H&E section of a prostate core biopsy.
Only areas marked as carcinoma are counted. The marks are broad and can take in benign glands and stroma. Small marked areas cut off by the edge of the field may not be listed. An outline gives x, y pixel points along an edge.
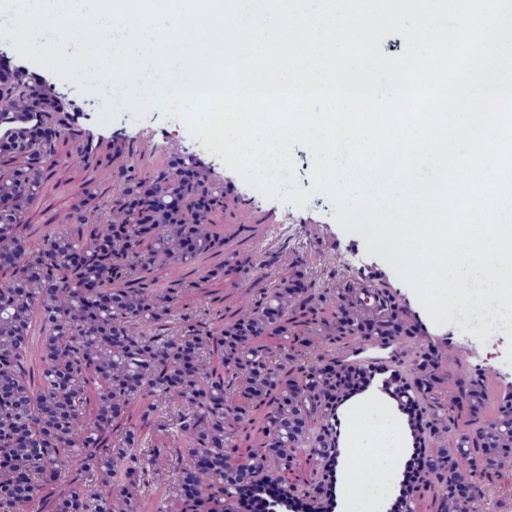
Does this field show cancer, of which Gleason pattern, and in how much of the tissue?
Yes: prostatic adenocarcinoma, Gleason pattern 5.
Pattern 5 in about 60% of the tissue.
Pattern 5:
198,171 165,170 97,227 39,252 38,278 50,308 39,409 29,393 26,356 38,298 31,290 0,289 0,511 143,511 147,428 172,443 221,419 177,470 166,511 237,511 229,494 240,479 304,462 321,404 310,366 286,345 274,346 258,359 230,410 229,377 307,313 313,294 306,278 250,290 193,327 152,323 145,275 185,264 233,236 180,211
57,133 0,150 0,270 17,263 27,249 21,230 70,156 70,145
437,350 420,373 433,469 412,511 511,511 511,388 455,352